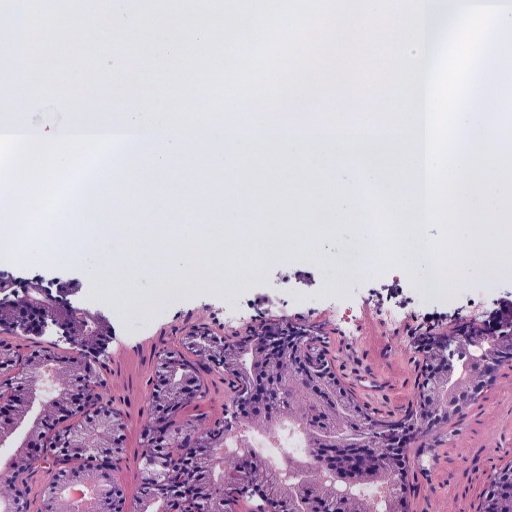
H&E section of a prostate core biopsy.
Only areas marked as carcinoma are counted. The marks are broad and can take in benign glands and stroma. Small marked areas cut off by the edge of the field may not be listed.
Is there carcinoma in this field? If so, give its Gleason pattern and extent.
Yes: prostatic adenocarcinoma, Gleason pattern 4.
Pattern 4 in about 75% of the tissue.